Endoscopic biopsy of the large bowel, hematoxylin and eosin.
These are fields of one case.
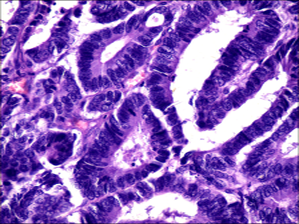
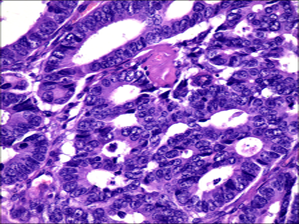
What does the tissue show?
Adenocarcinoma.